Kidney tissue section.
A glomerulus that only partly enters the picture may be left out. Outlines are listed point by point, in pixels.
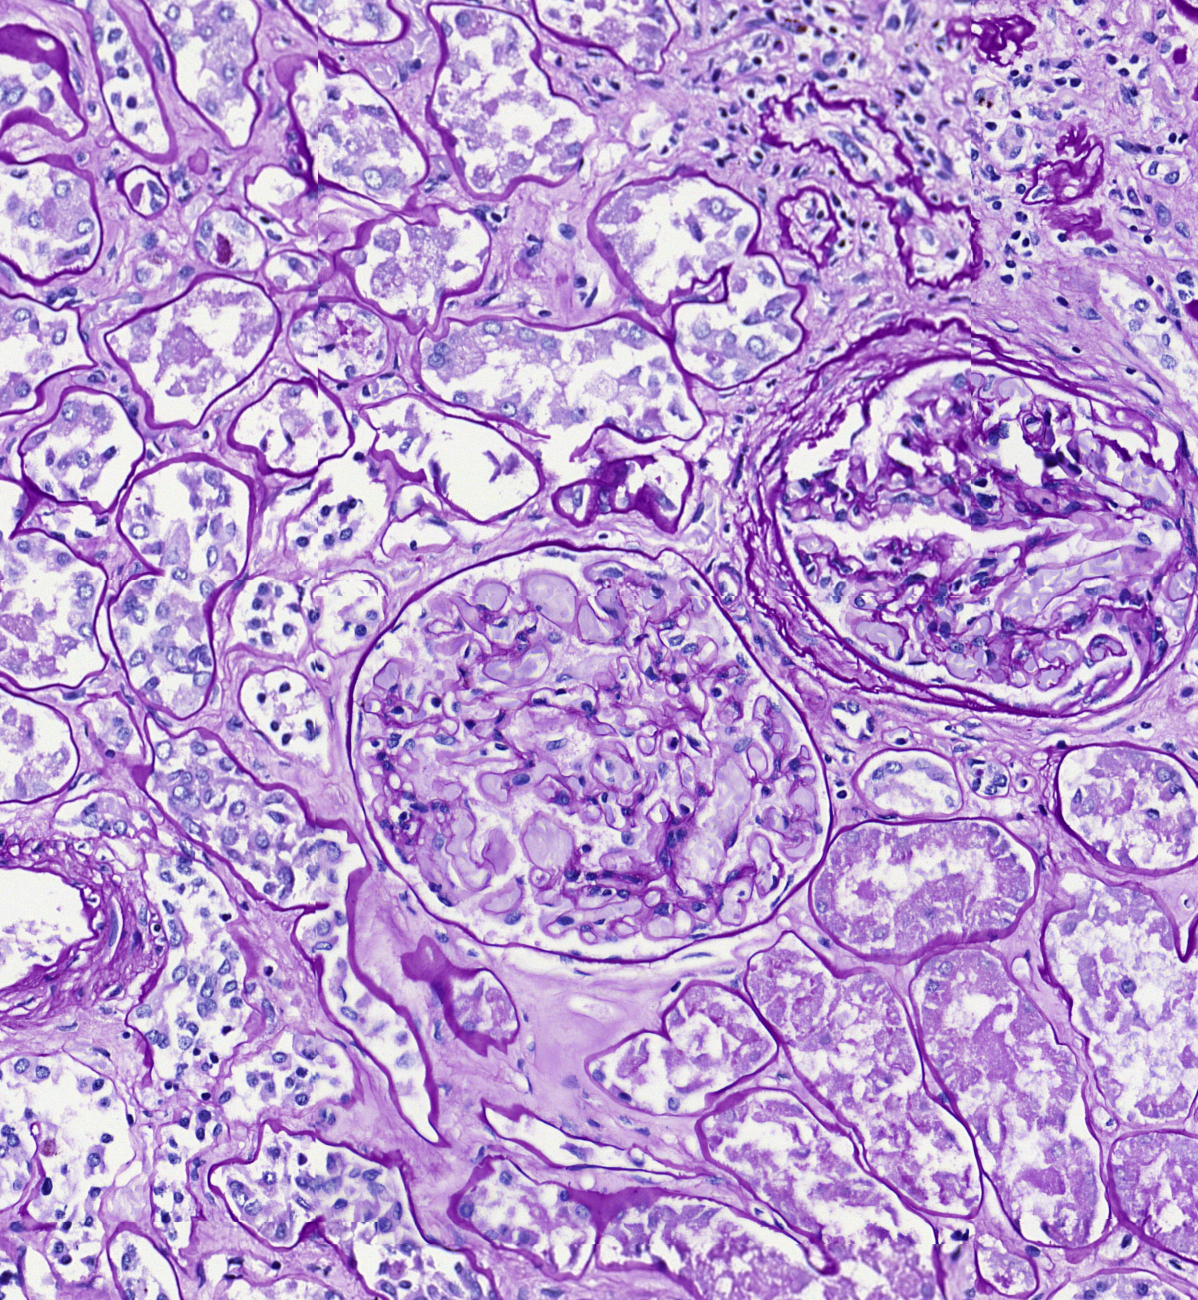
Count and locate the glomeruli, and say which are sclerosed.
2 glomeruli, none sclerosed.
Normal:
- 478,533 369,619 329,699 361,834 449,937 579,967 715,950 817,855 800,720 737,600 614,537
- 737,434 740,571 840,661 964,715 1103,712 1197,628 1197,435 1153,370 1024,326 852,349 (cut by the edge)